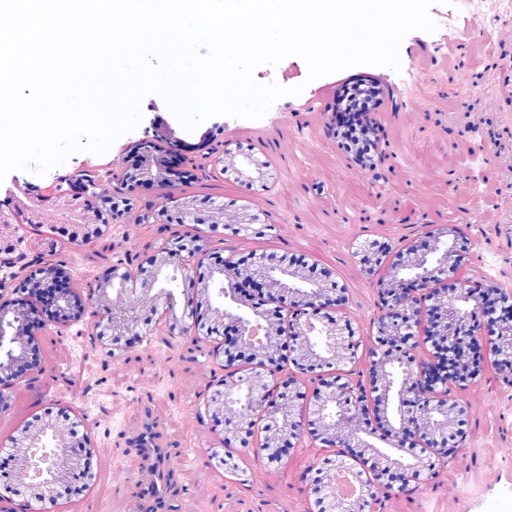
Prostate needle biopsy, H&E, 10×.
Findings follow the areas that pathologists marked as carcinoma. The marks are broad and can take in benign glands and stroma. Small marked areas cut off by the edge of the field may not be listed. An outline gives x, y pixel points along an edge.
Adenocarcinoma of the prostate, Gleason pattern 3 in about 75% of the tissue.
Pattern 3:
392,82 339,76 194,143 148,120 0,201 0,511 89,508 106,455 86,364 159,332 196,343 184,414 205,455 280,504 384,511 482,446 483,407 511,399 511,291 455,218 384,228 407,152